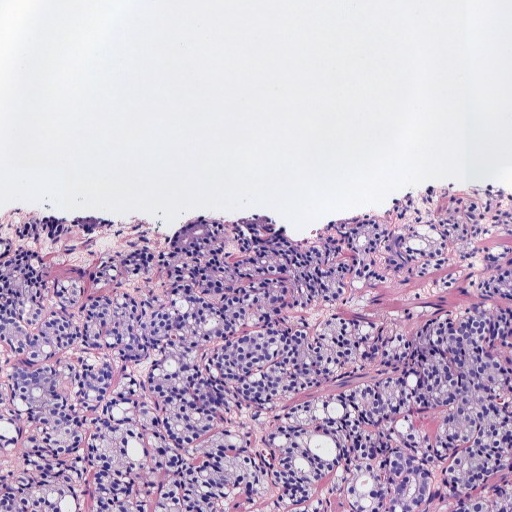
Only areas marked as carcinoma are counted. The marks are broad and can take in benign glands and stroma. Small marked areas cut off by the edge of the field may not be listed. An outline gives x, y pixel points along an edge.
Prostate tissue from a needle core, H&E.
Diagnosis: prostatic adenocarcinoma
Gleason pattern 4: nearly all of the tissue
Cribriform pattern: absent.
Pattern 4:
511,203 416,207 355,246 0,222 0,511 511,511